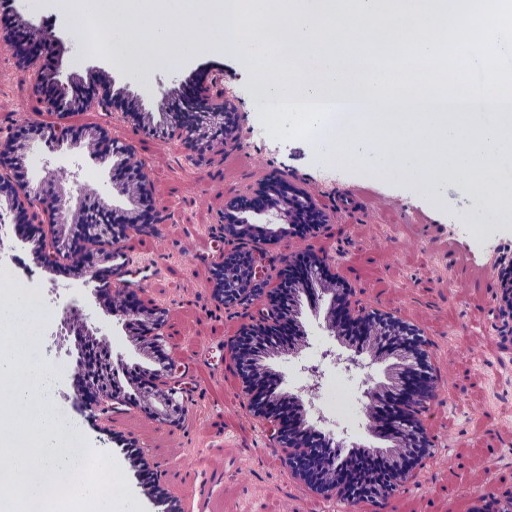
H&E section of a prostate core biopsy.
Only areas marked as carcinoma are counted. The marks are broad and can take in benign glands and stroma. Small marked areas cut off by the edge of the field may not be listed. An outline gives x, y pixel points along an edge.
No carcinoma. Benign prostate.